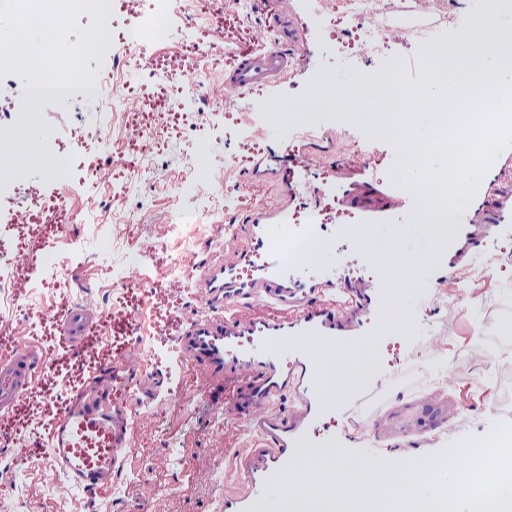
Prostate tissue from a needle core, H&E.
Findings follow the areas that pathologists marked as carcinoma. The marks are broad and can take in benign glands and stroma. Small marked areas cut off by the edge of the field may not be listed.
No carcinoma. Benign prostate.